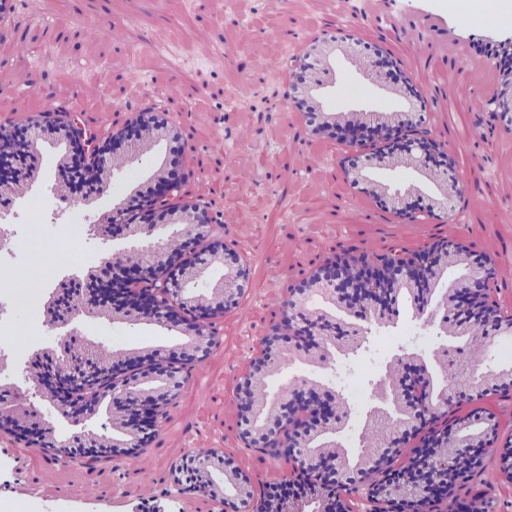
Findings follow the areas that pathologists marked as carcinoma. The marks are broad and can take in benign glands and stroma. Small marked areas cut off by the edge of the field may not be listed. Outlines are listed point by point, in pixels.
Prostate biopsy, hematoxylin and eosin, 10×.
Benign prostatic tissue; no carcinoma.